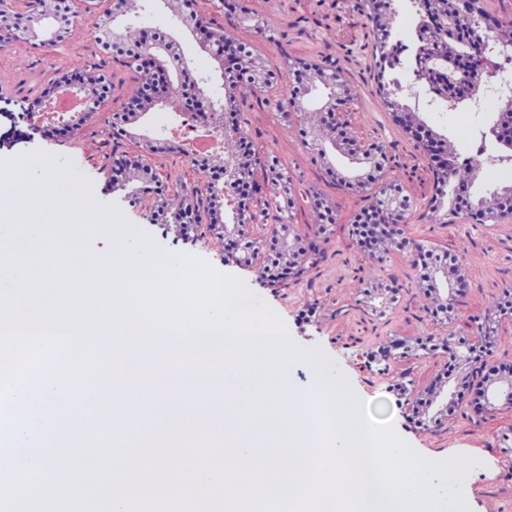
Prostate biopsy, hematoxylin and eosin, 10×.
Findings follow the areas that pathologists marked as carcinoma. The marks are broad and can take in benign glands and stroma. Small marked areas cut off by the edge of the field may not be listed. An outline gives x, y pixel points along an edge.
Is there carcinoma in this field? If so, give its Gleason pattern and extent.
Yes: adenocarcinoma, Gleason patterns 4 and 3.
Pattern 4 in about 50% and pattern 3 in about 25% of the tissue.
Pattern 4:
(350, 0) (366, 27) (365, 62) (356, 70) (294, 63) (289, 87) (297, 92) (276, 108) (273, 122) (325, 188) (369, 198) (344, 214) (319, 189) (294, 192) (286, 159) (267, 153) (272, 185) (265, 210) (276, 236) (261, 262) (262, 279) (286, 285) (316, 271) (345, 238) (374, 270) (350, 310) (379, 324) (405, 302) (424, 301) (436, 326) (445, 327) (465, 310) (479, 279) (506, 276) (501, 302) (469, 326) (435, 338) (382, 333) (359, 358) (363, 373) (384, 382) (392, 402) (403, 406) (416, 390) (420, 362) (436, 356) (446, 364) (439, 382) (404, 412) (408, 429) (434, 436) (474, 416) (492, 420) (511, 412) (511, 182) (477, 192) (486, 168) (511, 165) (511, 19) (477, 0) (406, 0) (412, 35) (396, 36) (398, 0)
Pattern 3:
(0, 0) (0, 48) (17, 44) (36, 51) (61, 45) (82, 16) (92, 17) (94, 53) (36, 97) (29, 119) (34, 135) (57, 140) (76, 133) (102, 112) (115, 93) (118, 74) (138, 79) (144, 88) (103, 117) (102, 128) (118, 135) (123, 157) (100, 187) (133, 205) (168, 186) (141, 154) (167, 151) (195, 170) (178, 180) (160, 217) (163, 229) (191, 246) (200, 237) (199, 200) (209, 241) (223, 249) (232, 267) (252, 268) (265, 242) (244, 234) (262, 199) (244, 111) (252, 92) (265, 92) (276, 81) (275, 69) (251, 44) (265, 32) (260, 14) (233, 0) (158, 0) (168, 22) (143, 23) (146, 0)